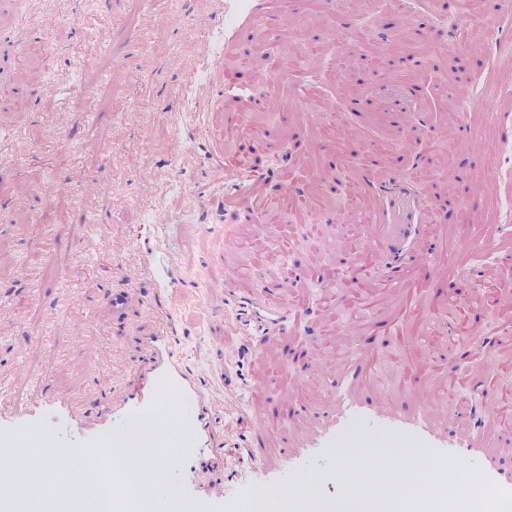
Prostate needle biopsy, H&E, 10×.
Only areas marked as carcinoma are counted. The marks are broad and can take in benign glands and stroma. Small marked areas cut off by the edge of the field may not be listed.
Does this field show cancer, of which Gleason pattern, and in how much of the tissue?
No carcinoma. Benign prostate.